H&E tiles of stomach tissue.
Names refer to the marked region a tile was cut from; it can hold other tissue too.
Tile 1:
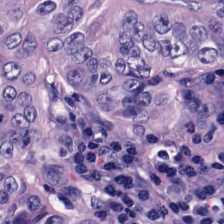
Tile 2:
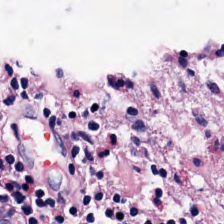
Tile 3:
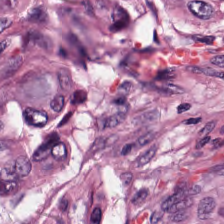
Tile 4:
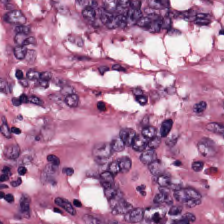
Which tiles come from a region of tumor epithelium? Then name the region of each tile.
Tiles 1, 3 and 4.
Tile 1: tumor epithelium.
Tile 2: debris.
Tile 3: tumor epithelium.
Tile 4: tumor epithelium.